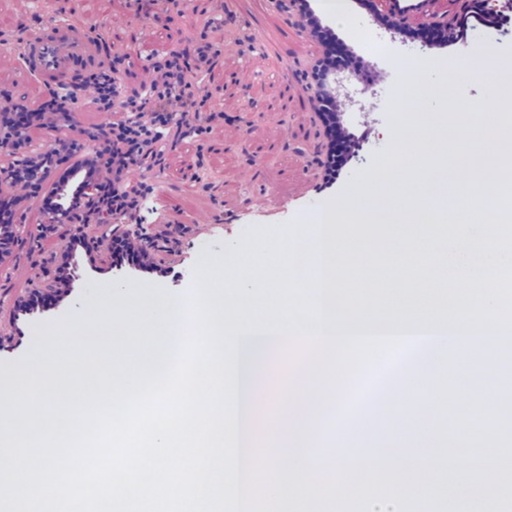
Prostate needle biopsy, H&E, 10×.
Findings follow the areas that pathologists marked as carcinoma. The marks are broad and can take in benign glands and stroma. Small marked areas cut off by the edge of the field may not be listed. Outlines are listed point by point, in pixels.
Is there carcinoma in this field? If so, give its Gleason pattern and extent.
No carcinoma. Benign prostate.